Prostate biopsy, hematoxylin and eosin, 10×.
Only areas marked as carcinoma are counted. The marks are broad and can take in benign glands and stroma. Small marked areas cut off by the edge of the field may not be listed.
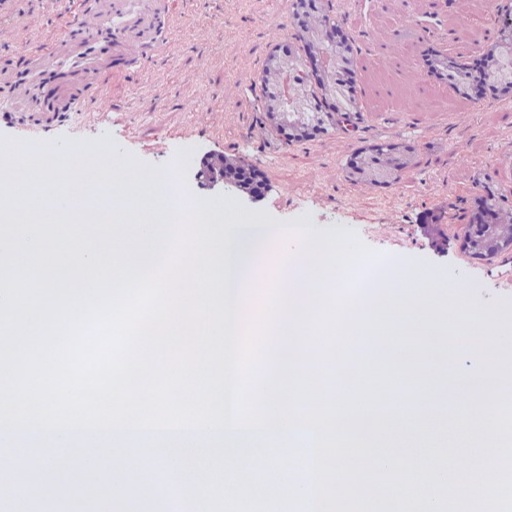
Adenocarcinoma, Gleason pattern 3 in about 55% of the tissue.